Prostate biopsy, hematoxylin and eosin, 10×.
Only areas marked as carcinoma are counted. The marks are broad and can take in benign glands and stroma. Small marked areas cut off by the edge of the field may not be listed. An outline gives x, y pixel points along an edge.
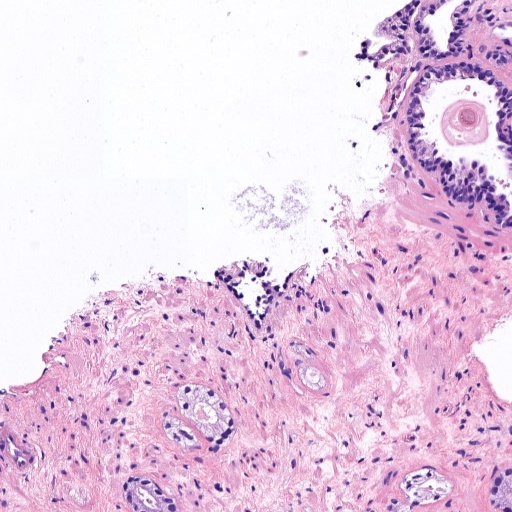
Prostatic adenocarcinoma, Gleason pattern 3 in under 5% of the tissue.
Pattern 3:
119,484 123,503 131,511 179,511 174,500 165,496 158,485 145,475 128,474
179,384 175,391 179,416 196,432 200,441 208,447 208,454 212,456 226,447 232,439 236,416 223,395 195,381